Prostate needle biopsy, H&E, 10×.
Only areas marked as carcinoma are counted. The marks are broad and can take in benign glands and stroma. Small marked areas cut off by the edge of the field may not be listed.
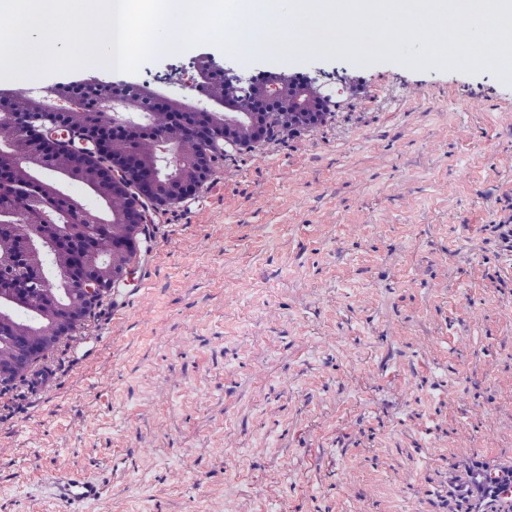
Adenocarcinoma, Gleason pattern 4 in about 25% of the tissue.
Cribriform glands are present.